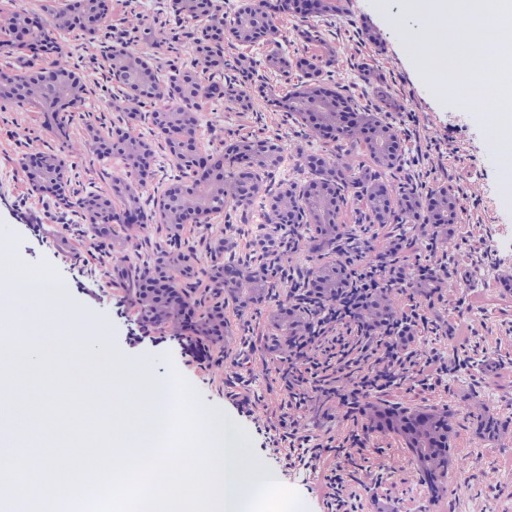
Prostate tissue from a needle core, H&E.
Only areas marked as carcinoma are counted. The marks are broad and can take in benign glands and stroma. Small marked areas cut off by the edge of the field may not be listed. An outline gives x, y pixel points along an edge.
Adenocarcinoma, Gleason pattern 4 in nearly all of the tissue.
Pattern 4:
(0, 0) (0, 191) (134, 341) (253, 403) (318, 511) (462, 511) (459, 457) (511, 473) (511, 254) (345, 1)